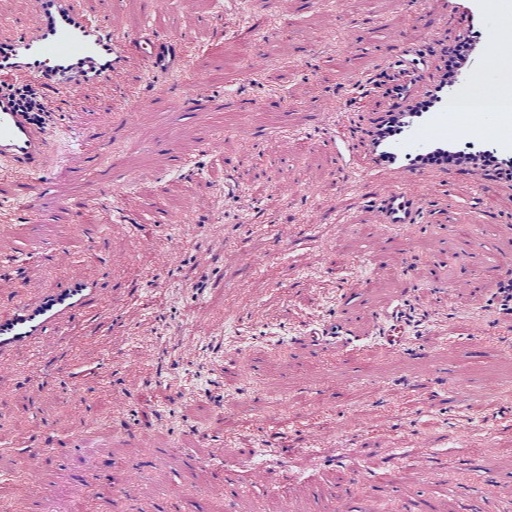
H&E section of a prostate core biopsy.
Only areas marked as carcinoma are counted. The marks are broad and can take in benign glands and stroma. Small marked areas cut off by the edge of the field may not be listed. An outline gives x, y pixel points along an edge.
No carcinoma. Benign prostate.